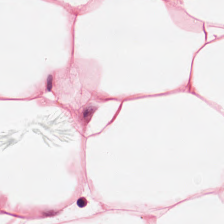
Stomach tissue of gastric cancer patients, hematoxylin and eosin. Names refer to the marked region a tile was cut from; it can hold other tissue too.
Tissue class: adipose tissue.
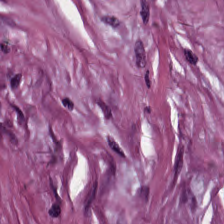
Tissue class: stroma.